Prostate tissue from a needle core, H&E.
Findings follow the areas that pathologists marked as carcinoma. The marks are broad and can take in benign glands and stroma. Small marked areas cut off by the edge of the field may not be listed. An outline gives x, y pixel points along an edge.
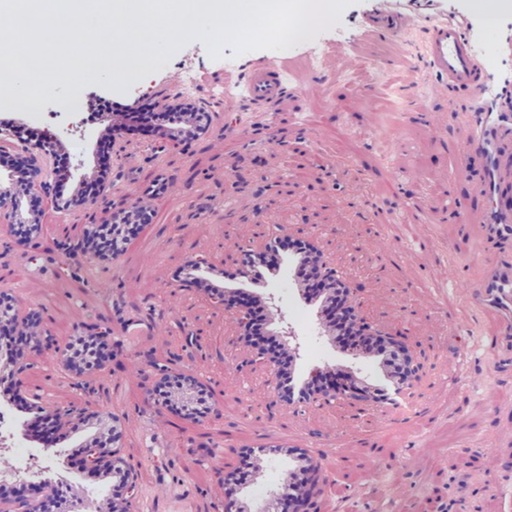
Benign prostatic tissue; no carcinoma.